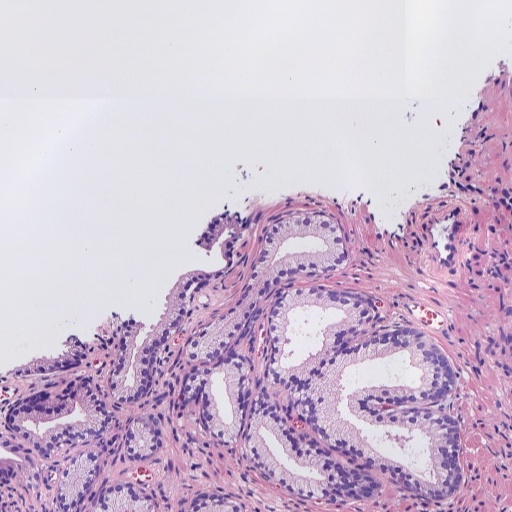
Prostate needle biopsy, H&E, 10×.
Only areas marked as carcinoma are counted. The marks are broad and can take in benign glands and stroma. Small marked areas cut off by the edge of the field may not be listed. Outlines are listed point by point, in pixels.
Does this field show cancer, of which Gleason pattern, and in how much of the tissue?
Benign prostatic tissue; no carcinoma.